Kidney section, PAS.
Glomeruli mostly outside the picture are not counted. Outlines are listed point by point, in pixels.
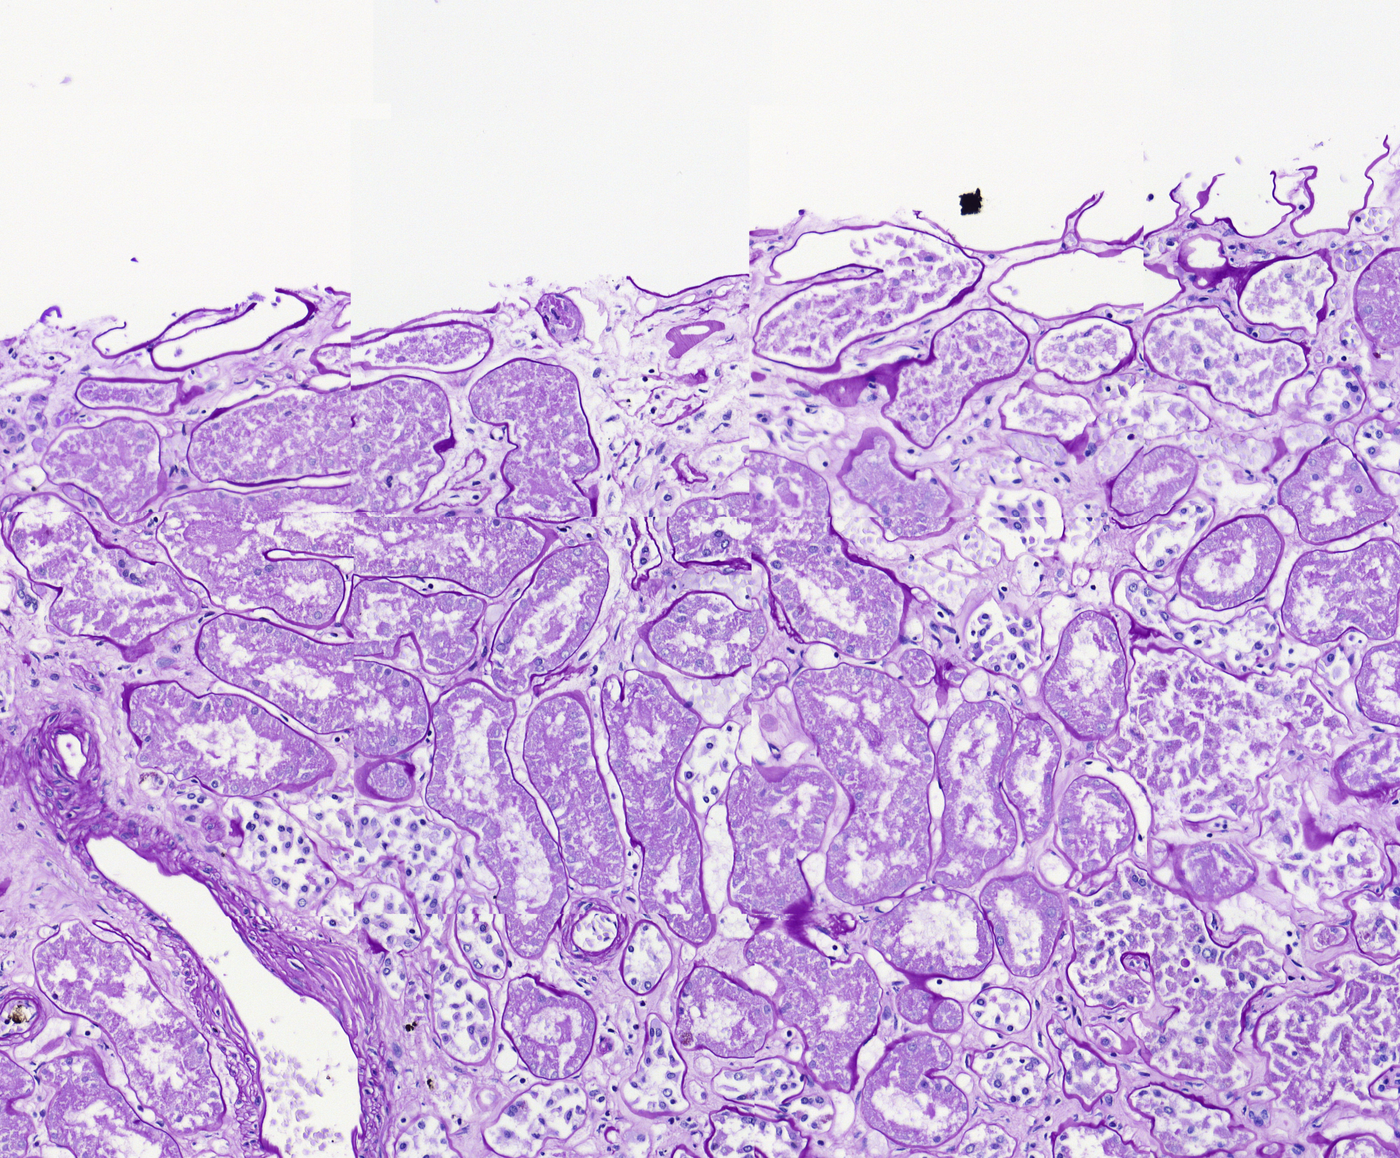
This field holds no glomerulus.